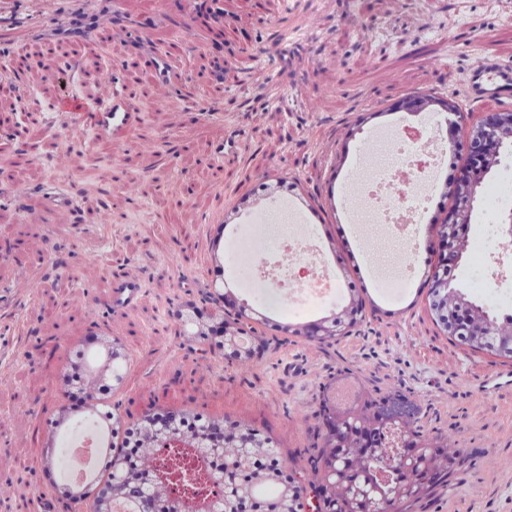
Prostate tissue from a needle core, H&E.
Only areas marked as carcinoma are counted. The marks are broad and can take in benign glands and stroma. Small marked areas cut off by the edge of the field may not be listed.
Adenocarcinoma, Gleason pattern 4 in about 40% of the tissue.
No cribriform glands.